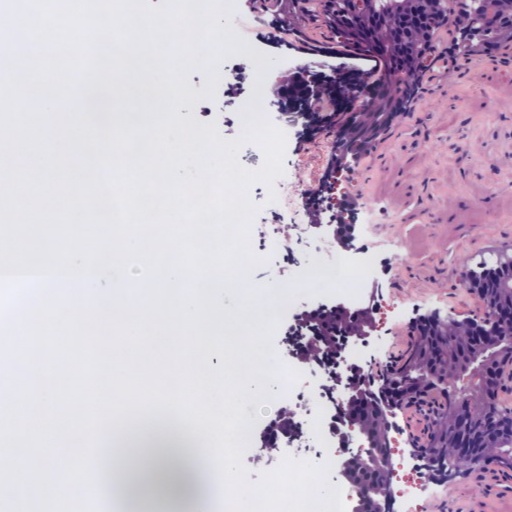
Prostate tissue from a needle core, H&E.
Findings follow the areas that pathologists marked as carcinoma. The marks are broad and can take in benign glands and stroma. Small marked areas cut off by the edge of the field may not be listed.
Diagnosis: prostatic adenocarcinoma
Gleason pattern 4: about 35% of the tissue
Cribriform glands are present.